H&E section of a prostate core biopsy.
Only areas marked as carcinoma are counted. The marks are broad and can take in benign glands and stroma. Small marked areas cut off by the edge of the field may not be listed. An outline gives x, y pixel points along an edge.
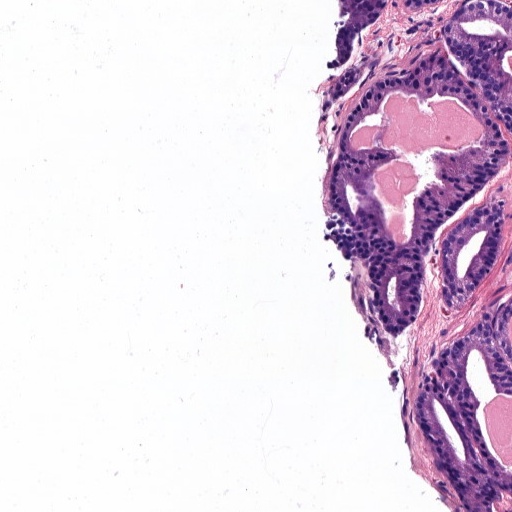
Adenocarcinoma of the prostate, Gleason pattern 4 in about 20% and pattern 3 in about 15% of the tissue.
Cribriform pattern: absent.
Pattern 4:
511,295 437,351 414,405 417,431 467,511 511,511
Pattern 3:
511,189 500,199 471,208 450,229 438,260 439,313 443,319 466,303 496,261 501,234 511,225
463,0 441,25 441,43 469,87 511,138 511,5 501,0